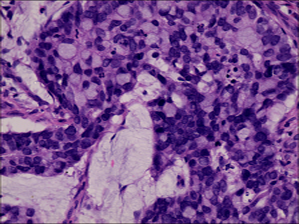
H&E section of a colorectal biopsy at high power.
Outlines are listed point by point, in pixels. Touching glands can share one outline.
Tumor:
(0, 0) (0, 16) (2, 16) (4, 18) (11, 18) (12, 13) (19, 4) (19, 0)
(0, 58) (0, 117) (46, 124) (0, 134) (0, 174) (56, 175) (88, 154) (63, 223) (75, 223) (105, 131) (123, 128) (119, 96) (142, 70) (160, 83) (147, 103) (155, 180) (181, 157) (190, 182) (135, 211) (136, 223) (298, 223) (298, 95) (274, 132) (265, 124) (295, 91) (298, 0) (70, 0) (25, 50) (52, 103)
(0, 203) (0, 223) (38, 223) (32, 208) (9, 206)
Diagnosis: colorectal adenocarcinoma.